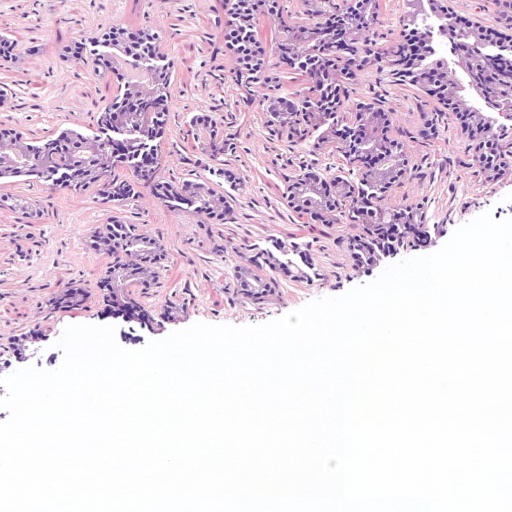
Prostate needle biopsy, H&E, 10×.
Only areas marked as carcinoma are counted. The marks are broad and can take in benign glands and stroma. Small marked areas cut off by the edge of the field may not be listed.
Prostatic adenocarcinoma, Gleason pattern 4 in about 60% of the tissue.